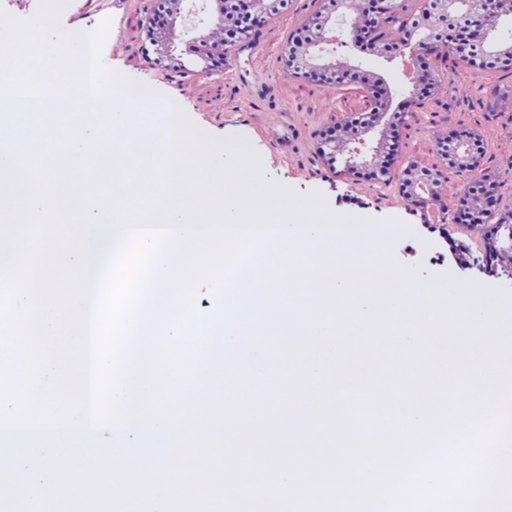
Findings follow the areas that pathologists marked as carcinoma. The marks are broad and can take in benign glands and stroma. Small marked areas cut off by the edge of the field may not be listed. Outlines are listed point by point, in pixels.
Prostate biopsy, hematoxylin and eosin, 10×.
Adenocarcinoma, Gleason pattern 3 in about 65% of the tissue.
Pattern 3:
136,51 144,67 167,80 217,80 233,73 237,50 261,24 297,0 149,0 138,22
279,47 281,67 321,89 356,89 369,99 350,119 322,128 308,143 323,173 340,185 377,181 387,171 404,118 431,96 424,72 431,55 456,60 489,80 503,77 491,107 480,117 455,124 426,160 402,161 397,195 404,211 419,210 432,222 448,219 448,199 458,179 470,174 470,188 453,213 453,223 465,233 485,234 476,253 480,261 511,265 511,31 504,46 491,46 502,19 511,18 511,0 323,0